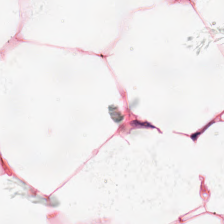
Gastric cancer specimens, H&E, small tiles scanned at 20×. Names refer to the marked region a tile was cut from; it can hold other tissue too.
Region of adipose tissue.
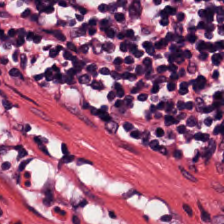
Region of lymphocyte aggregate.
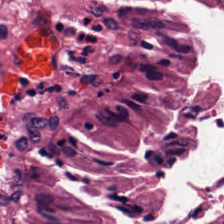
Region of tumor epithelium.
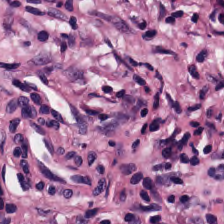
Region of stroma.
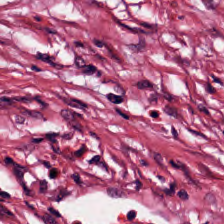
Region of stroma.
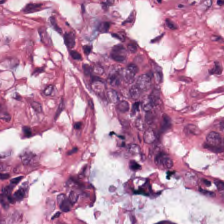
Region of tumor epithelium.
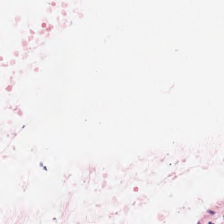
Region of mucin.
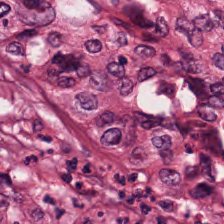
Region of tumor epithelium.